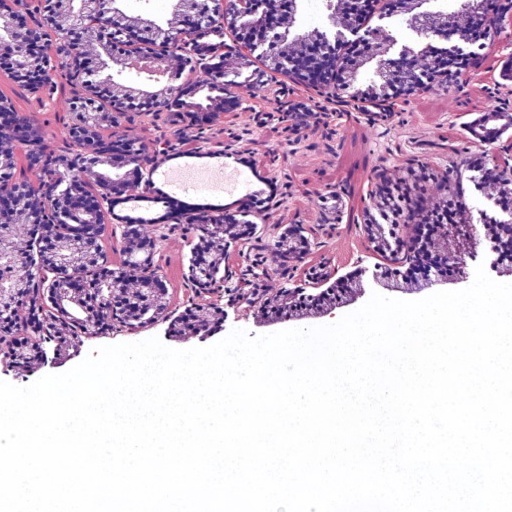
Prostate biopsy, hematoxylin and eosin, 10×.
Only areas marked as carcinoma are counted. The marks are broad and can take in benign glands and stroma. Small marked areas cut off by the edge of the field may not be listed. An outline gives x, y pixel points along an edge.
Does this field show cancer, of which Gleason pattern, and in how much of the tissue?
Yes: prostatic adenocarcinoma, Gleason pattern 4.
Pattern 4 in about 15% of the tissue.
Pattern 4:
0,87 0,337 151,327 172,305 174,289 152,272 107,261 104,218 84,178
0,0 0,70 24,94 43,95 58,82 53,40 32,17 9,0